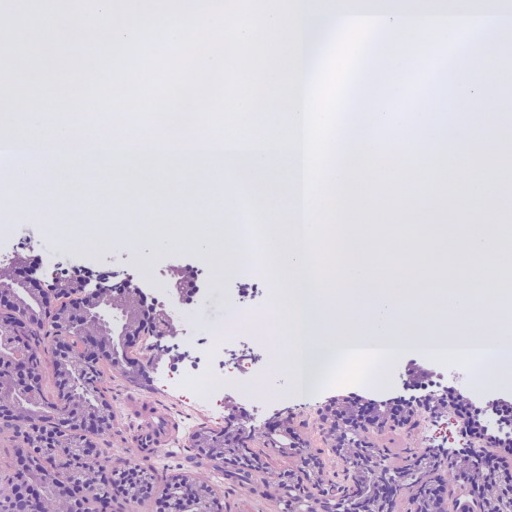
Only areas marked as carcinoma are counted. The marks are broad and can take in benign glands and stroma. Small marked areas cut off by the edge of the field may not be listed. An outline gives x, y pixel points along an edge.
H&E section of a prostate core biopsy.
Adenocarcinoma, Gleason pattern 4 in about 80% of the tissue.
Pattern 4:
0,278 0,511 511,511 511,432 480,412 338,412 248,453 156,401 137,297